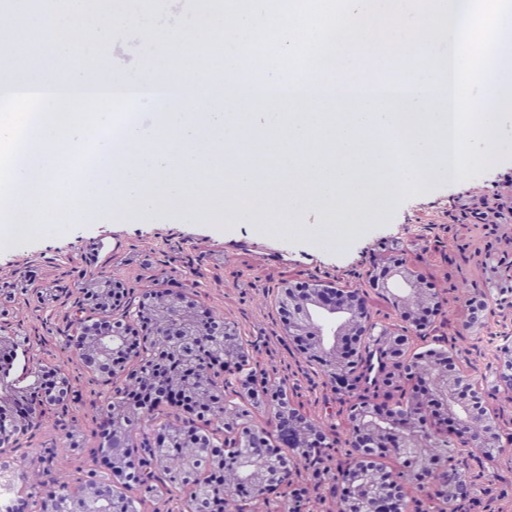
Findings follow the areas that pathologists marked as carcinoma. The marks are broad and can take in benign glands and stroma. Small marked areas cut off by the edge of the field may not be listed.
H&E section of a prostate core biopsy.
Diagnosis: adenocarcinoma
Gleason pattern 4: nearly all of the tissue